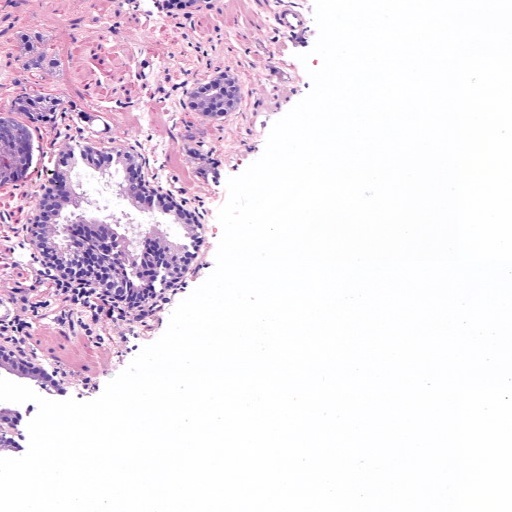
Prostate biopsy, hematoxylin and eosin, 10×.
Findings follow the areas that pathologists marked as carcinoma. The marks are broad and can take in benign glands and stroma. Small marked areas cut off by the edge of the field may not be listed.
Adenocarcinoma, Gleason pattern 3 in under 5% of the tissue.